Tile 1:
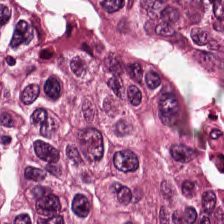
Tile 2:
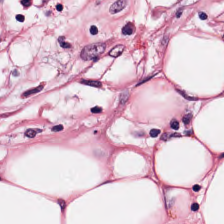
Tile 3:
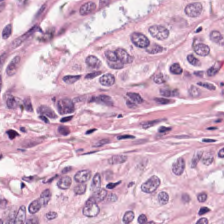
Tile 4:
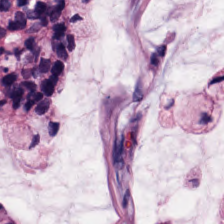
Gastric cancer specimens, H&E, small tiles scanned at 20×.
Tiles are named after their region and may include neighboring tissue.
Tile 1: tumor epithelium.
Tile 2: adipose tissue.
Tile 3: tumor epithelium.
Tile 4: mucus.